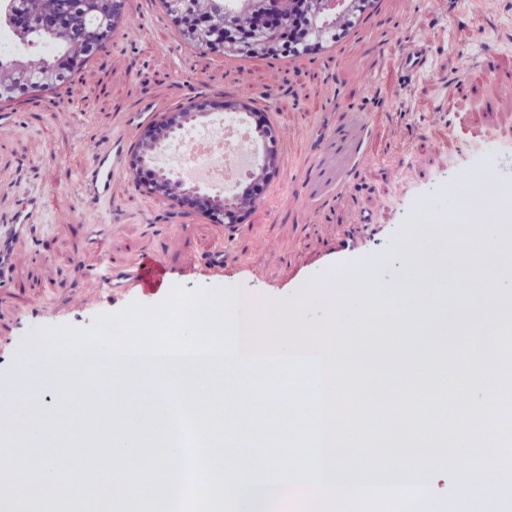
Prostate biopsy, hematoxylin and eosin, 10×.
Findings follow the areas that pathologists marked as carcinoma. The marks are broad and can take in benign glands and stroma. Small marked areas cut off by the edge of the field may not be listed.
Diagnosis: prostatic adenocarcinoma
Gleason pattern 4: about 15% of the tissue
Gleason pattern 3: about 10% of the tissue